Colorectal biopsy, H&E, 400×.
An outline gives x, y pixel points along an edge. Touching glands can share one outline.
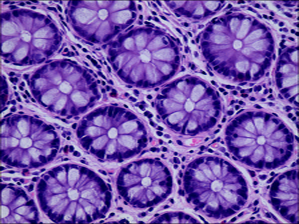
Crypts:
(0, 13) (0, 57) (11, 62) (32, 64) (46, 59) (60, 44) (59, 31) (44, 15) (27, 9)
(0, 121) (0, 160) (16, 167) (30, 168) (52, 159) (58, 148) (58, 139) (45, 123) (23, 114) (10, 115)
(0, 184) (0, 223) (36, 223) (37, 216) (32, 200) (20, 188)
(31, 76) (30, 89) (35, 99) (59, 114) (84, 112) (99, 98) (88, 71) (62, 59) (44, 65)
(44, 173) (37, 197) (41, 208) (55, 223) (90, 223) (107, 210) (110, 193) (94, 172) (61, 164)
(71, 26) (92, 42) (109, 39) (132, 23) (136, 16) (132, 0) (69, 0)
(78, 123) (81, 144) (103, 160) (120, 161) (140, 152) (145, 145) (146, 132) (141, 121) (117, 106) (98, 108)
(132, 28) (109, 49) (111, 64) (128, 84) (156, 86) (178, 67) (178, 49) (170, 37) (158, 29)
(158, 160) (141, 159) (121, 169) (117, 178) (118, 190) (133, 206) (148, 206) (162, 201) (169, 194) (171, 177)
(184, 76) (169, 83) (157, 96) (158, 112) (170, 129) (193, 135) (215, 123) (220, 109) (219, 99) (206, 83)
(171, 10) (174, 12) (190, 17) (198, 18) (205, 15) (213, 14) (214, 13) (213, 10) (219, 0) (165, 0)
(192, 161) (184, 170) (184, 186) (191, 201) (205, 214) (223, 218) (245, 202) (245, 182) (232, 165) (218, 157) (200, 157)
(208, 22) (200, 42) (211, 66) (241, 82) (260, 77) (273, 49) (271, 35) (264, 25) (240, 13) (221, 15)
(228, 124) (226, 143) (240, 161) (254, 167) (273, 168) (289, 156) (292, 134) (275, 116) (245, 112)
(293, 169) (276, 178) (270, 187) (270, 197) (274, 207) (291, 223) (298, 223) (298, 169)
(285, 48) (277, 59) (276, 81) (280, 93) (298, 105) (298, 47)
The tissue shows bland colorectal crypts without dysplasia.